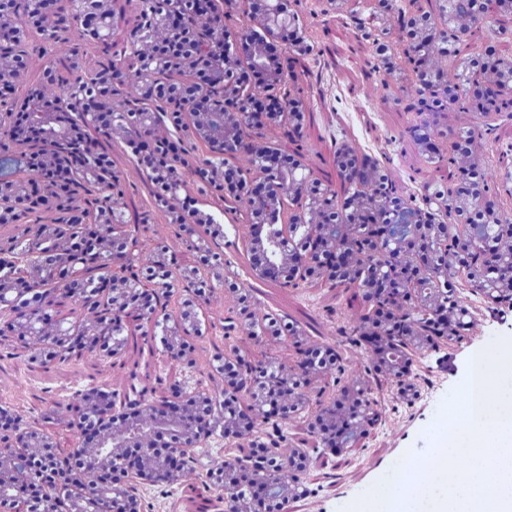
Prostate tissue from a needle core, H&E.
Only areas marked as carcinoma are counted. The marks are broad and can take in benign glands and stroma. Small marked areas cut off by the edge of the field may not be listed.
Adenocarcinoma, Gleason pattern 4 in nearly all of the tissue.
No cribriform glands.